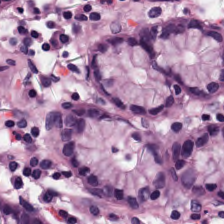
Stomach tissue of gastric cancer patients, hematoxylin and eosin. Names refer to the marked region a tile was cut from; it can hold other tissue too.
Tissue class: normal gastric mucosa.
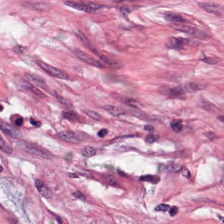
Tissue class: stroma.
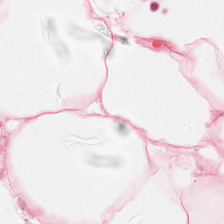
Tissue class: adipose tissue.
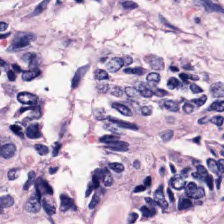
Tissue class: tumor epithelium.
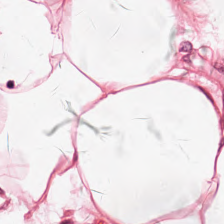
Tissue class: adipose tissue.
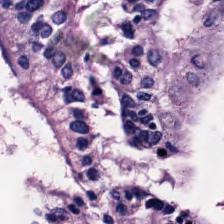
Tissue class: tumor epithelium.